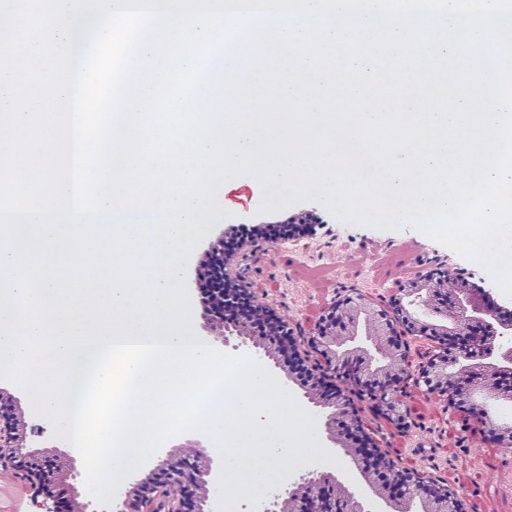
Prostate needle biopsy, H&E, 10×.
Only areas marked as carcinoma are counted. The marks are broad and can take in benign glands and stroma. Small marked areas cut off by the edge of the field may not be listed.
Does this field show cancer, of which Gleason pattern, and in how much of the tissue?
Benign prostatic tissue; no carcinoma.